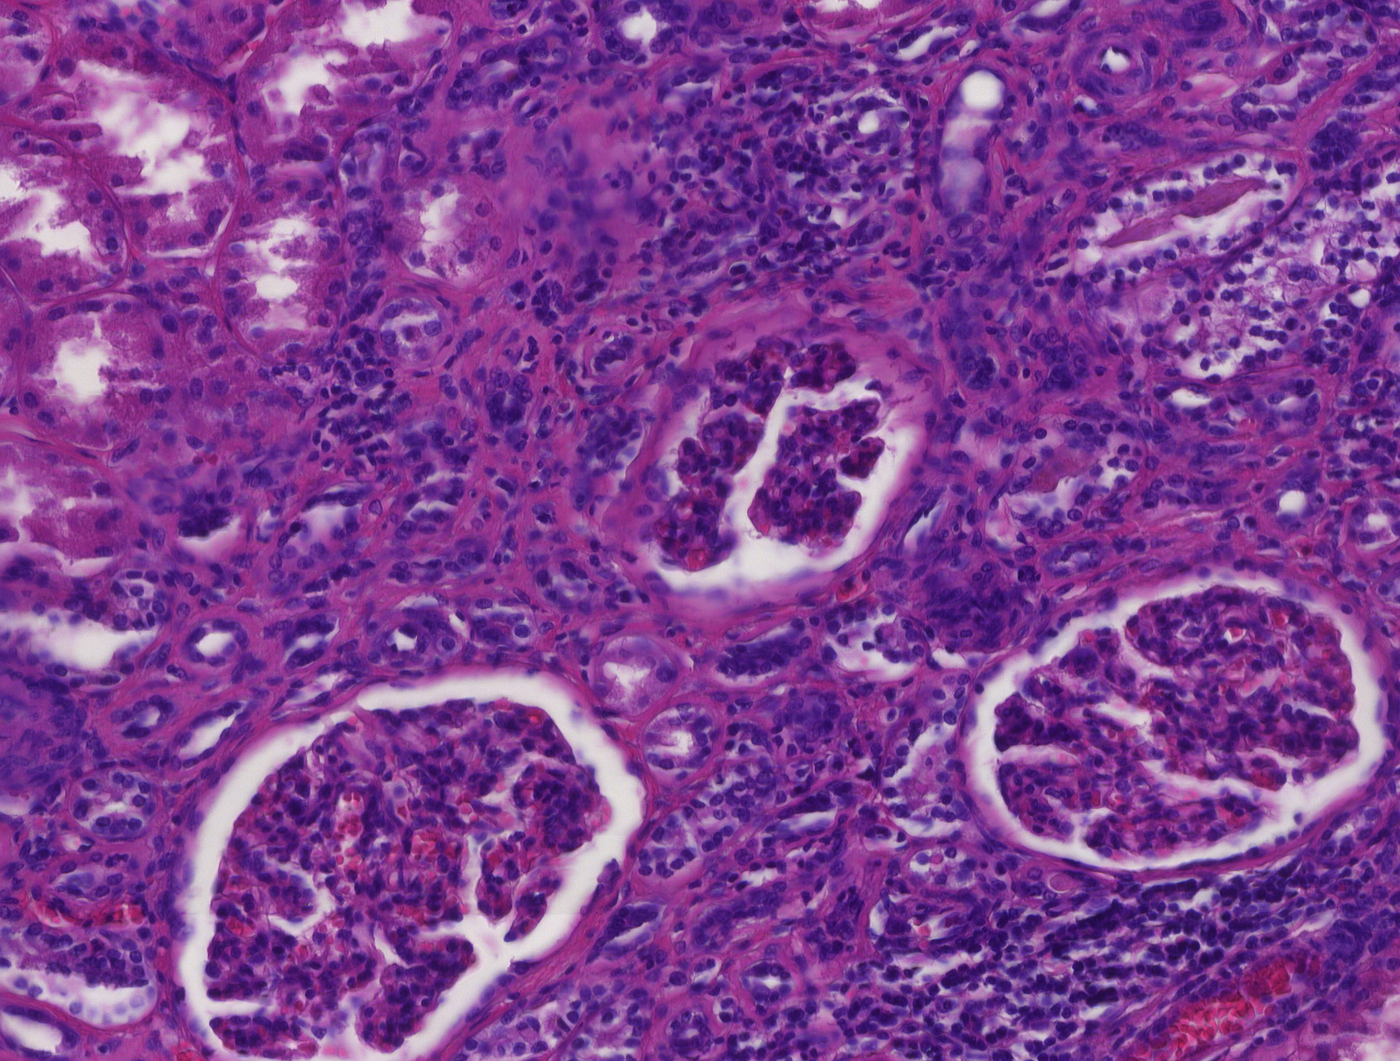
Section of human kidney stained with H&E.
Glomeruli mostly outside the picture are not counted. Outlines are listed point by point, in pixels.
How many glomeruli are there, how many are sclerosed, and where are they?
3 glomeruli, none sclerosed.
Normal:
- 638,734 591,684 520,657 292,695 227,761 187,836 188,1023 236,1060 439,1059 582,941 635,860 657,792 (cut by the edge)
- 933,344 797,307 710,329 659,382 614,487 618,568 667,606 729,627 852,585 897,536 941,410
- 1382,643 1333,578 1132,578 1046,618 978,675 958,776 981,820 1023,856 1149,883 1214,878 1342,820 1380,785 1395,741